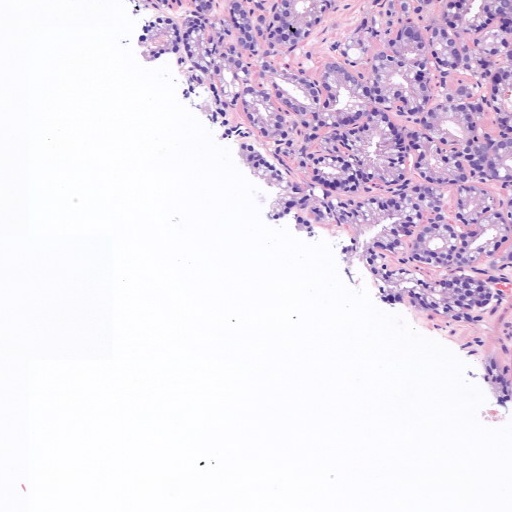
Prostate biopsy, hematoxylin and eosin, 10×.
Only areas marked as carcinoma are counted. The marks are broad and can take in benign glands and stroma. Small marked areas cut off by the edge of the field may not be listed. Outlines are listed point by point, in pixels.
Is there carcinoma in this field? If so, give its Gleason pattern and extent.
Yes: adenocarcinoma, Gleason pattern 3.
Pattern 3 in nearly all of the tissue.
Pattern 3:
149,0 144,62 173,58 180,96 206,93 193,107 314,237 338,239 352,282 367,272 383,305 479,359 465,374 488,387 497,423 511,410 511,0